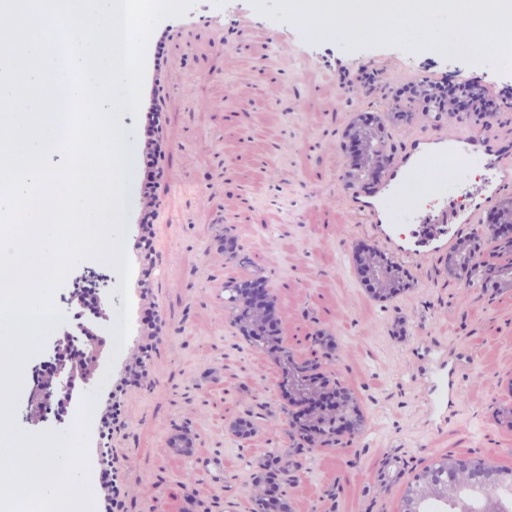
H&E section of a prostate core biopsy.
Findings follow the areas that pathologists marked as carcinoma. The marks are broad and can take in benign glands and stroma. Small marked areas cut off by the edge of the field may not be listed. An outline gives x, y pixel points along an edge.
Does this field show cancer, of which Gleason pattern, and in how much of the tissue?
Yes: adenocarcinoma, Gleason patterns 4 and 3.
Pattern 4 in about 15% and pattern 3 in about 10% of the tissue.
Pattern 4:
224,199 218,204 209,224 209,240 225,273 223,281 215,291 215,301 219,304 239,305 228,317 227,327 270,366 276,379 276,402 288,423 288,439 281,453 258,452 256,443 262,435 262,430 250,421 230,415 230,436 248,447 255,456 257,484 249,509 223,502 214,510 209,502 212,475 204,440 195,434 176,435 168,440 170,448 184,453 206,476 205,494 186,490 186,494 173,511 342,511 346,496 339,485 328,485 302,510 296,510 285,503 277,491 284,490 289,493 297,490 302,476 307,475 307,465 301,458 304,449 313,449 324,456 338,456 355,452 362,447 368,420 366,404 352,389 322,367 323,363 340,357 340,341 321,312 308,305 300,307 301,318 308,332 311,353 309,362 300,362 297,354 284,343 279,310 270,286 263,280 239,271 240,231 231,212 222,205 226,201
399,511 423,511 424,504 440,504 443,511 511,511 511,467 455,454 433,455 411,470
Pattern 3:
435,83 404,84 397,88 384,114 356,110 336,122 334,153 338,166 337,188 344,198 344,211 348,215 348,255 344,276 349,287 373,310 413,297 436,282 443,282 444,285 452,283 464,296 482,298 488,302 511,299 511,263 494,267 484,254 490,241 511,228 511,190 479,208 468,233 453,241 437,266 422,279 412,279 399,272 383,256 368,248 355,230 353,197 356,192 372,188 390,171 392,133 405,130 415,117 431,126 443,126 450,119 450,103